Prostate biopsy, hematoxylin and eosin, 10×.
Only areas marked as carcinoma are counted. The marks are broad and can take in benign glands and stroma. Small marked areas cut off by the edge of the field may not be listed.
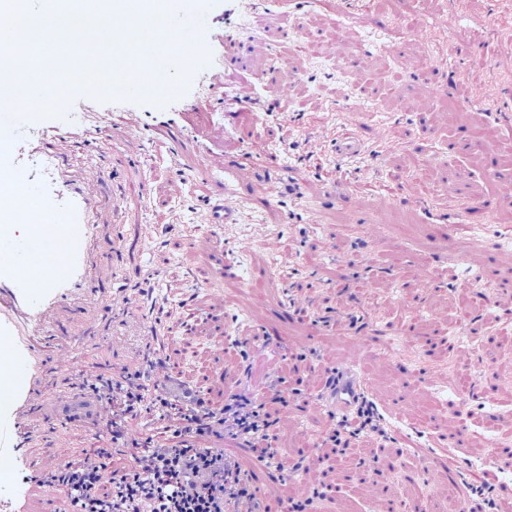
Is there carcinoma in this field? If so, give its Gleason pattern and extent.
Benign prostatic tissue; no carcinoma.